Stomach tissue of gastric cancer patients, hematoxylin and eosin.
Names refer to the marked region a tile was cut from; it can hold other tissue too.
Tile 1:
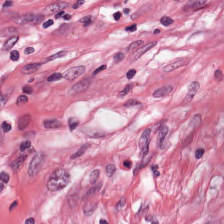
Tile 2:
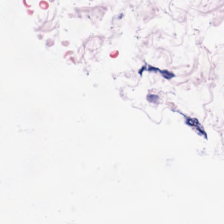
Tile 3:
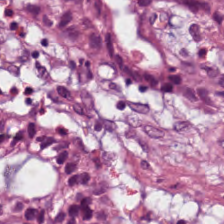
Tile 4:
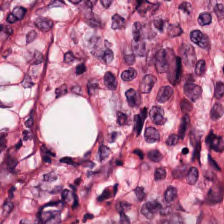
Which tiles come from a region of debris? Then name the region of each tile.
None of them.
Tile 1: stroma.
Tile 2: mucus.
Tile 3: tumor epithelium.
Tile 4: tumor epithelium.